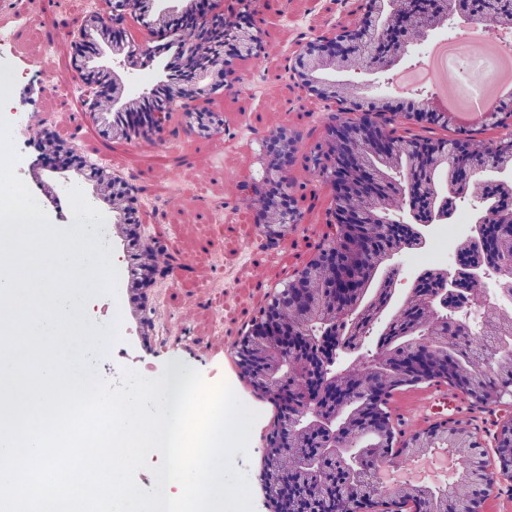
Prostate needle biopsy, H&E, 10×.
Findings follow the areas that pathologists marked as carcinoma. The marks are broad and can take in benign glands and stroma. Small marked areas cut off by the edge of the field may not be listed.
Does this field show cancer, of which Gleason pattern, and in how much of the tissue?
Benign prostatic tissue; no carcinoma.